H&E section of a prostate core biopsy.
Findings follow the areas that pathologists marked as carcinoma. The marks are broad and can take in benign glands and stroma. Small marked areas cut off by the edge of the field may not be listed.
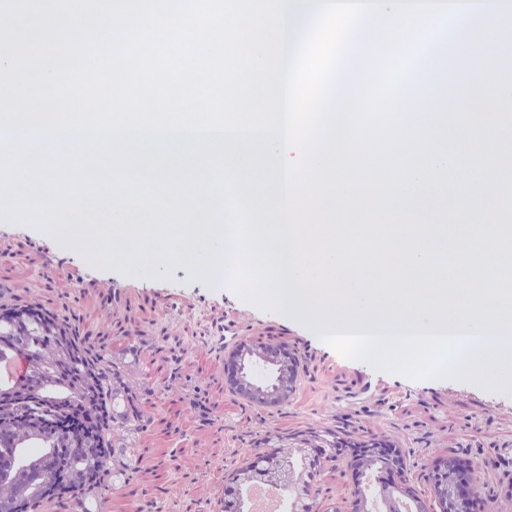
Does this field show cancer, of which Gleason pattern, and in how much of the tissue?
Yes: prostatic adenocarcinoma, Gleason patterns 3 and 4.
Pattern 3 in about 15% and pattern 4 in about 10% of the tissue.